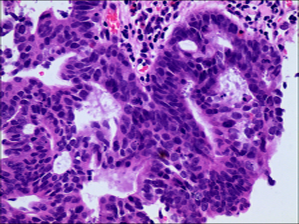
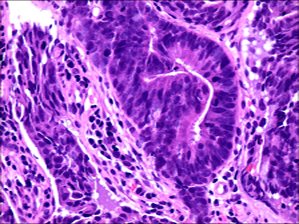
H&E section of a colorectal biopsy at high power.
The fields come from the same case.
This is colorectal adenocarcinoma.